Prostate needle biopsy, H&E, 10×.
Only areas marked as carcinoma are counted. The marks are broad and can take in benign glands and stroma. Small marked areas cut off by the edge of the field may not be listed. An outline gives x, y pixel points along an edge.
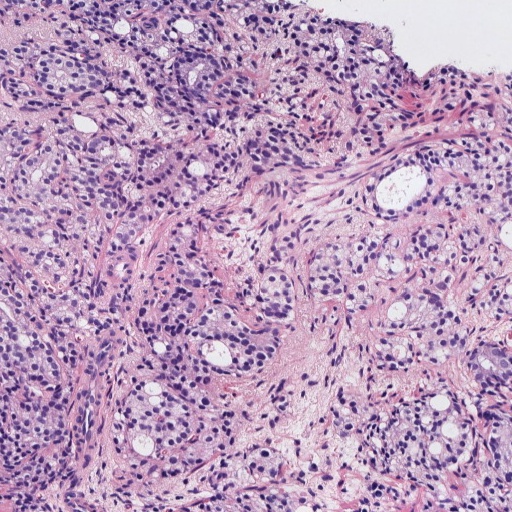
Diagnosis: adenocarcinoma of the prostate
Gleason pattern 4: nearly all of the tissue
No cribriform glands.
Pattern 4:
0,0 0,511 511,511 511,97 370,92 338,41 225,0